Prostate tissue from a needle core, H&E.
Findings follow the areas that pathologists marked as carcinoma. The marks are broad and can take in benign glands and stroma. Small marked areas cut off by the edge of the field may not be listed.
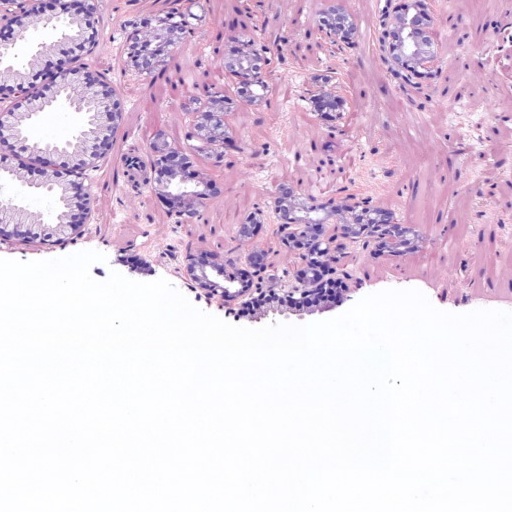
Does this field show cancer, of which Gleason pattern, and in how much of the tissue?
Yes: adenocarcinoma, Gleason pattern 4.
Pattern 4 in about 25% of the tissue.